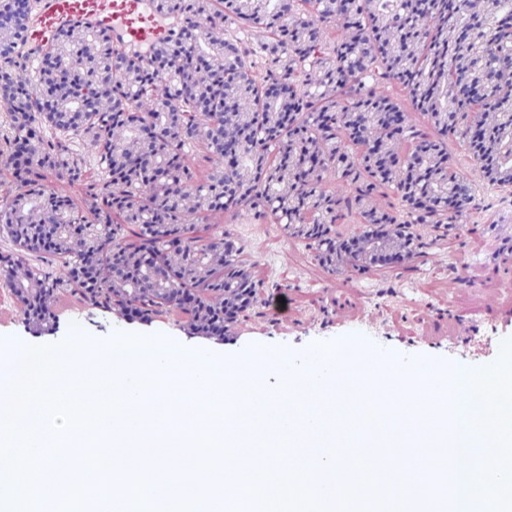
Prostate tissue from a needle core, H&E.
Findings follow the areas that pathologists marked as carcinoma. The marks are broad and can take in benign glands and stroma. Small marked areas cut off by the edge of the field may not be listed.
Adenocarcinoma of the prostate, Gleason pattern 4 in nearly all of the tissue.